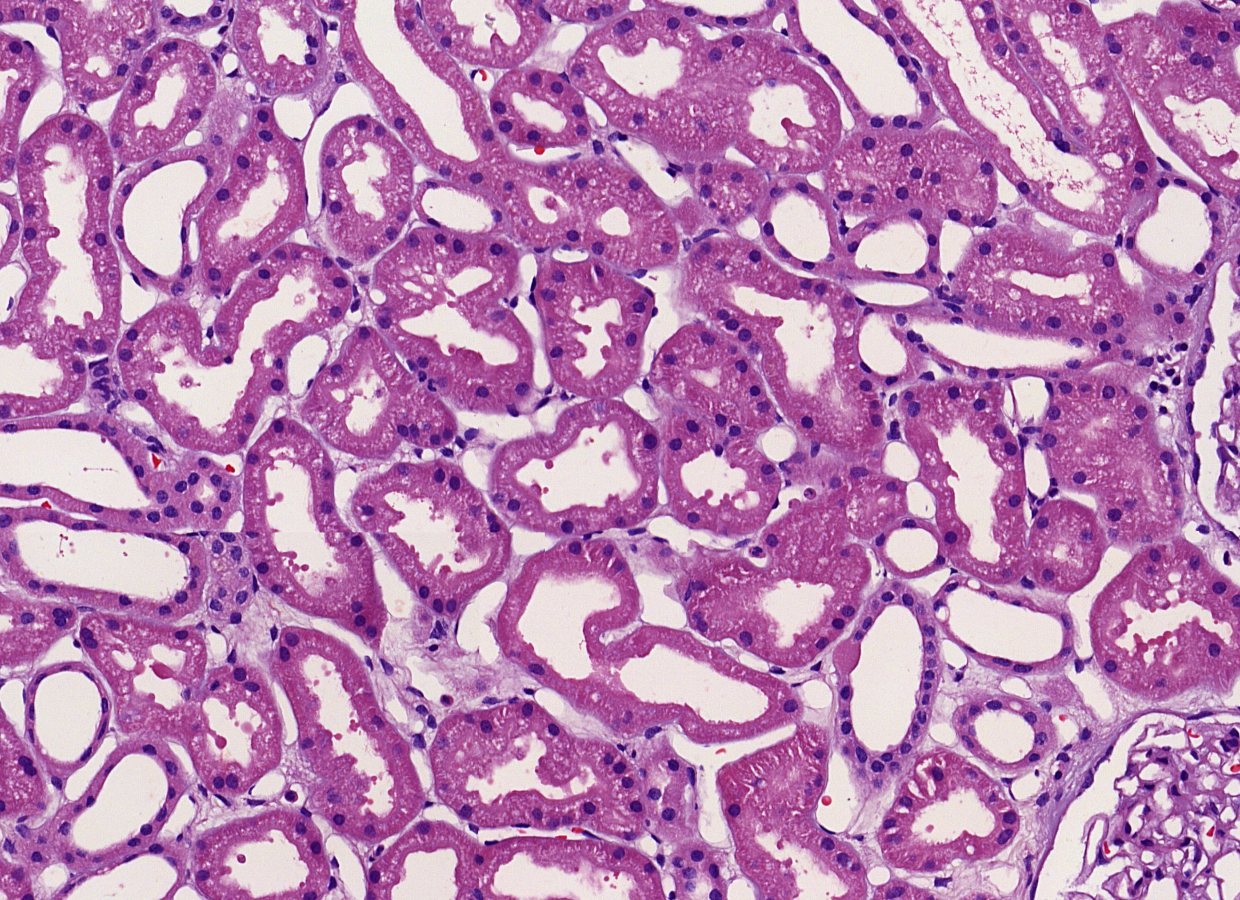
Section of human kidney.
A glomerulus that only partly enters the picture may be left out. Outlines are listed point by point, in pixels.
Non-sclerosed glomerulus: 1239,687 1137,709 1031,835 1004,899 1239,899 (cut by the edge)
One non-sclerosed glomerulus.